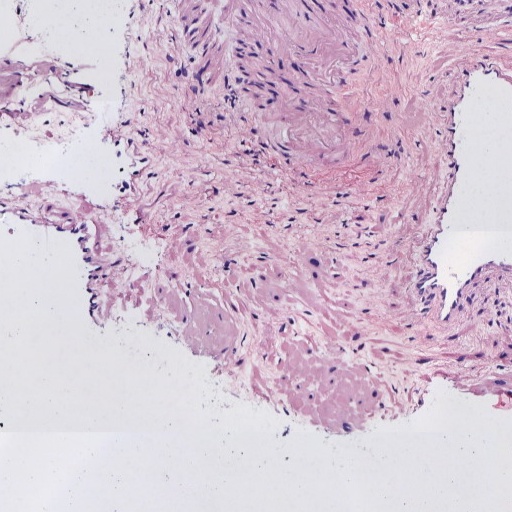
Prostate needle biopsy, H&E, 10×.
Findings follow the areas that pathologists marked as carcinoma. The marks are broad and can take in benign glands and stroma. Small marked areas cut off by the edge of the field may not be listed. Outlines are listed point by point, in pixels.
No carcinoma. Benign prostate.